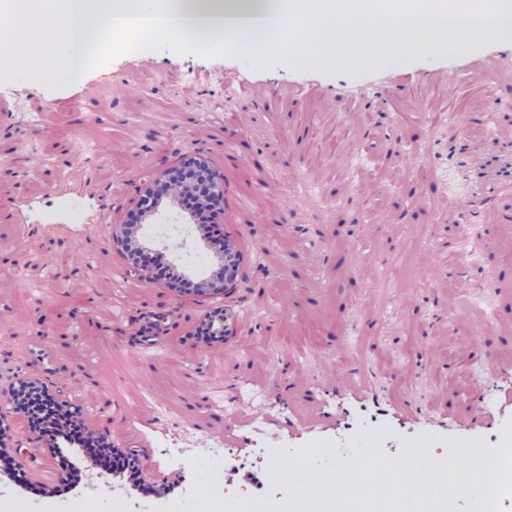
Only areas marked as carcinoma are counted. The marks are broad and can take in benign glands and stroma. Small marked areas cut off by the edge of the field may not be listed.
Prostate biopsy, hematoxylin and eosin, 10×.
Benign prostatic tissue; no carcinoma.